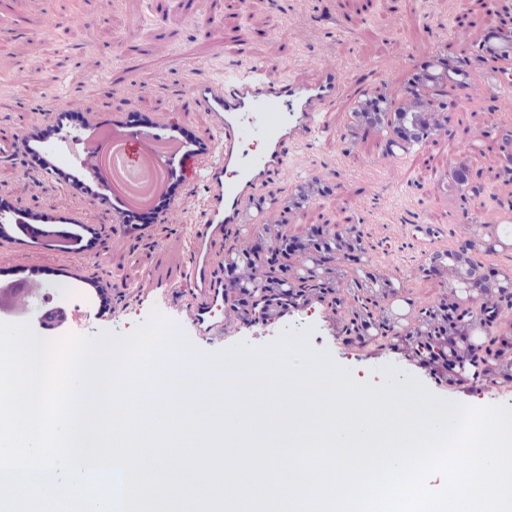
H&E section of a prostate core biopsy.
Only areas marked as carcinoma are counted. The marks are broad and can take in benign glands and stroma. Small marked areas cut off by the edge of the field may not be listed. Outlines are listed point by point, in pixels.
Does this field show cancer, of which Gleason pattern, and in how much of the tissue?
Yes: adenocarcinoma of the prostate, Gleason pattern 4.
Pattern 4 in about 40% of the tissue.
No cribriform glands.
Pattern 4:
511,0 398,86 358,90 334,160 247,191 223,252 236,314 298,297 329,337 397,350 435,388 511,386